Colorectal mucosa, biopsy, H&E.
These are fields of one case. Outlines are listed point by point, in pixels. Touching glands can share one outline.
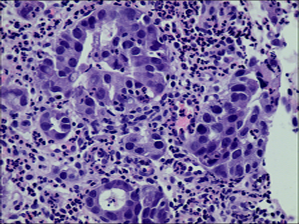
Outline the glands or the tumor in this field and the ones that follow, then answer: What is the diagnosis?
Tumor epithelium in the picture above:
(0, 87) (0, 103) (13, 112) (16, 112) (20, 106) (31, 102) (31, 98) (25, 88) (7, 89)
(15, 0) (15, 5) (18, 13) (26, 19) (31, 19) (37, 14) (38, 9) (43, 6) (39, 0)
(136, 8) (109, 4) (96, 19) (68, 25) (56, 54) (32, 68) (34, 88) (58, 91) (91, 121) (129, 114) (161, 95) (163, 65) (156, 51) (162, 33)
(58, 110) (48, 111) (40, 118) (40, 125) (48, 139) (62, 137) (69, 131) (70, 122) (64, 114)
(85, 172) (80, 167) (80, 165) (78, 163) (70, 166) (69, 165) (56, 165) (49, 167) (49, 172) (47, 174) (47, 178) (68, 184) (74, 182) (80, 177) (83, 176) (85, 174)
(86, 199) (92, 211) (108, 223) (165, 223) (168, 220) (161, 200) (163, 193) (154, 183) (140, 185) (128, 180) (113, 180) (92, 190)
(121, 140) (127, 148) (133, 148) (139, 154) (153, 159) (160, 157) (166, 147) (157, 134) (149, 134) (144, 129) (128, 133)
(262, 62) (236, 72) (228, 87) (210, 96) (187, 129) (178, 132) (179, 151) (197, 156) (225, 182) (259, 161) (256, 151) (266, 142) (265, 122) (276, 108) (279, 77)
(200, 0) (202, 4) (202, 15) (205, 17) (210, 17) (217, 13) (229, 14) (235, 11) (235, 8) (229, 6) (225, 0)
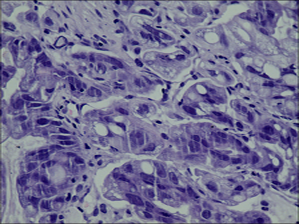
Tumor epithelium in the picture above:
(2, 33) (0, 48) (7, 47) (14, 56) (36, 61) (35, 81) (24, 90) (13, 93) (8, 113) (19, 115) (26, 134) (43, 136) (47, 142) (45, 149) (32, 151) (26, 156) (24, 169) (17, 178) (19, 199) (22, 205) (29, 204) (44, 213) (40, 223) (62, 223) (66, 204) (81, 201) (88, 189) (83, 184) (84, 161) (75, 135) (59, 126) (60, 121) (47, 101) (60, 85) (74, 96) (83, 92) (98, 96) (100, 91) (94, 87) (87, 88) (69, 72) (56, 69) (34, 39) (20, 41)
(73, 55) (74, 63) (86, 66) (93, 76) (102, 77) (107, 84) (140, 93) (162, 82) (158, 76) (144, 67) (129, 66) (107, 55) (99, 53)
(125, 110) (119, 108) (112, 111) (88, 111) (84, 115) (84, 118) (89, 128) (90, 135) (103, 146) (119, 138) (124, 131) (124, 125) (121, 119) (127, 113)
(102, 188) (107, 198) (125, 199) (135, 206) (138, 214) (159, 223) (172, 223) (172, 214) (156, 207) (152, 202) (155, 199) (173, 206) (187, 204) (197, 223) (270, 223) (260, 211) (240, 212) (211, 206) (194, 193) (180, 173) (165, 169) (155, 160) (136, 160) (113, 169)
(130, 133) (129, 139) (131, 143) (131, 148) (135, 151) (149, 151) (154, 147) (144, 129) (138, 128)
(142, 29) (141, 34) (144, 38) (151, 40) (159, 40) (161, 38) (164, 39) (168, 39) (169, 38) (169, 36) (166, 34) (161, 33) (148, 25) (144, 26)
(168, 132) (164, 148) (173, 159) (191, 159) (209, 152) (232, 163) (253, 163) (259, 169) (267, 171) (274, 183) (298, 192) (298, 182) (280, 183) (275, 176) (277, 168) (245, 145) (250, 136) (255, 136) (261, 141) (274, 142) (285, 148) (298, 148) (298, 131) (279, 121) (260, 117) (251, 104) (241, 99) (231, 101) (235, 118) (209, 111) (206, 114) (210, 120) (208, 123) (178, 124)
(224, 89) (203, 82) (196, 83) (187, 89) (179, 103) (185, 110) (194, 114) (198, 104) (202, 101) (209, 103) (225, 102)
(254, 0) (251, 7) (241, 13) (240, 16) (249, 20) (265, 34) (271, 34) (276, 20) (281, 15) (279, 4) (276, 0)
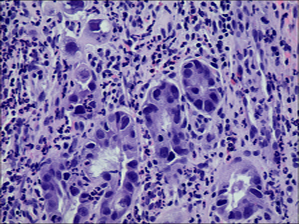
Tumor epithelium in the picture above:
(67, 0) (57, 37) (58, 60) (69, 66) (60, 104) (80, 133) (68, 148) (45, 155) (39, 171) (45, 208) (55, 223) (121, 223) (138, 176) (138, 143) (126, 113) (98, 113) (95, 76) (83, 53) (87, 43) (107, 42) (112, 25) (107, 16) (86, 12) (83, 0)
(197, 60) (185, 66) (177, 83) (162, 80) (151, 88) (143, 103) (150, 141) (157, 158) (154, 163) (159, 168) (157, 178) (167, 198) (174, 198) (181, 184) (187, 181) (184, 174) (188, 150) (184, 102) (188, 99) (198, 108) (208, 111) (214, 109) (220, 100) (220, 83)
(239, 157) (220, 162) (214, 172) (212, 210) (221, 223) (245, 223) (261, 201) (258, 174) (249, 161)
Adenocarcinoma.